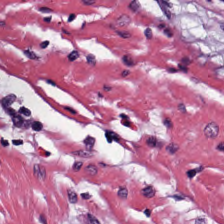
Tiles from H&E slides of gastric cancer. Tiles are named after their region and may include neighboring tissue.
Tissue class: smooth muscle.
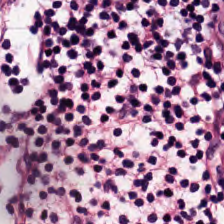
Tissue class: lymphocyte aggregate.
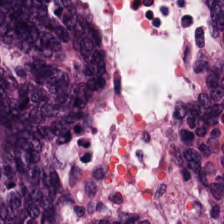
Tissue class: tumor epithelium.
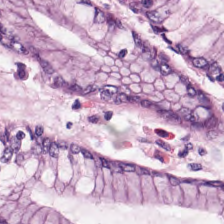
Tissue class: normal gastric mucosa.
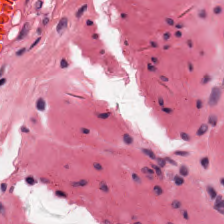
Tissue class: smooth muscle.
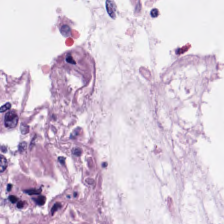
Tissue class: mucin.